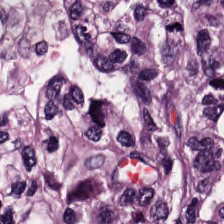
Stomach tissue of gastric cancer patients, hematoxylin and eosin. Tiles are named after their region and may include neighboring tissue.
Region of tumor epithelium.
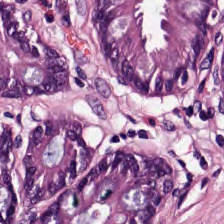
Region of tumor epithelium.
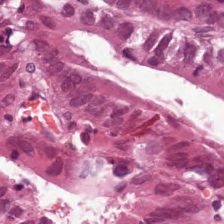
Region of tumor epithelium.
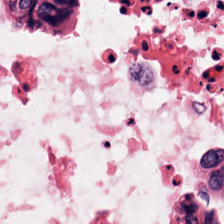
Region of debris.